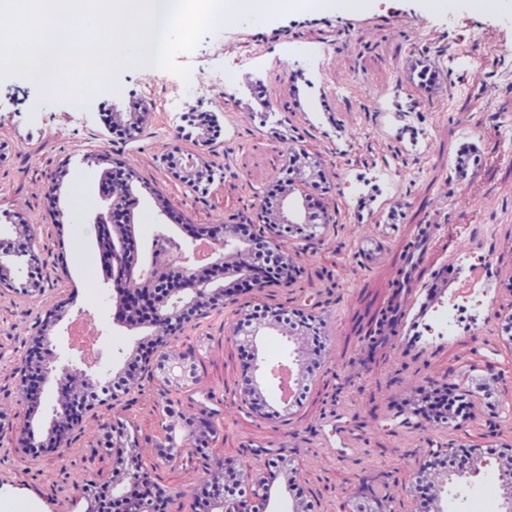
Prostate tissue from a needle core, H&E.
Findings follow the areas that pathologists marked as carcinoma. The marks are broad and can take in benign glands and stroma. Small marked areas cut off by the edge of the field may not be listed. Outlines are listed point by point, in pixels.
Adenocarcinoma, Gleason pattern 4 in about 75% and pattern 3 in under 5% of the tissue.
Pattern 4:
487,48 428,44 368,90 339,73 331,36 296,27 220,73 197,124 160,99 118,99 92,133 0,116 0,316 37,307 42,336 11,477 54,477 68,429 110,461 73,511 164,511 170,494 190,511 272,511 274,490 288,511 322,511 309,456 364,405 334,334 407,367 496,337 479,260 419,251 509,205 511,131 479,103
Pattern 3:
511,461 488,440 466,443 454,453 428,461 412,475 408,485 409,511 446,511 447,502 465,503 469,493 465,489 456,489 455,481 464,480 470,490 484,470 495,471 496,511 511,511
484,371 472,377 454,391 465,392 474,397 478,402 483,420 491,426 495,426 503,420 503,409 511,401 511,387 503,380 500,373